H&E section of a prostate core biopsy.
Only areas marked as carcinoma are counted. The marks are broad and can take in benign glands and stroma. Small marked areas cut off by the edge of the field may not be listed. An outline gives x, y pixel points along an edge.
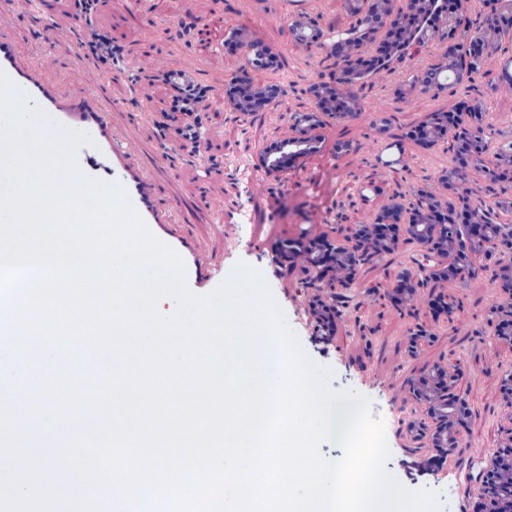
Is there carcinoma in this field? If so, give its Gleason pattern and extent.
Yes: adenocarcinoma of the prostate, Gleason pattern 4.
Pattern 4 in about 85% of the tissue.
No cribriform glands.
Pattern 4:
(23, 1) (67, 103) (204, 172) (468, 504) (511, 511) (511, 0)